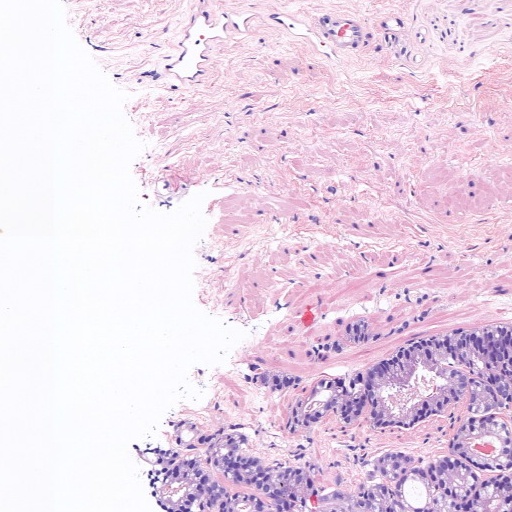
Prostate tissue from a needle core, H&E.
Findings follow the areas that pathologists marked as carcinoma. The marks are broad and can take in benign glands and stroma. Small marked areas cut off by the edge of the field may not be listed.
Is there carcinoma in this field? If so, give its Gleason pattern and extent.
Yes: prostatic adenocarcinoma, Gleason pattern 3.
Pattern 3 in about 35% of the tissue.